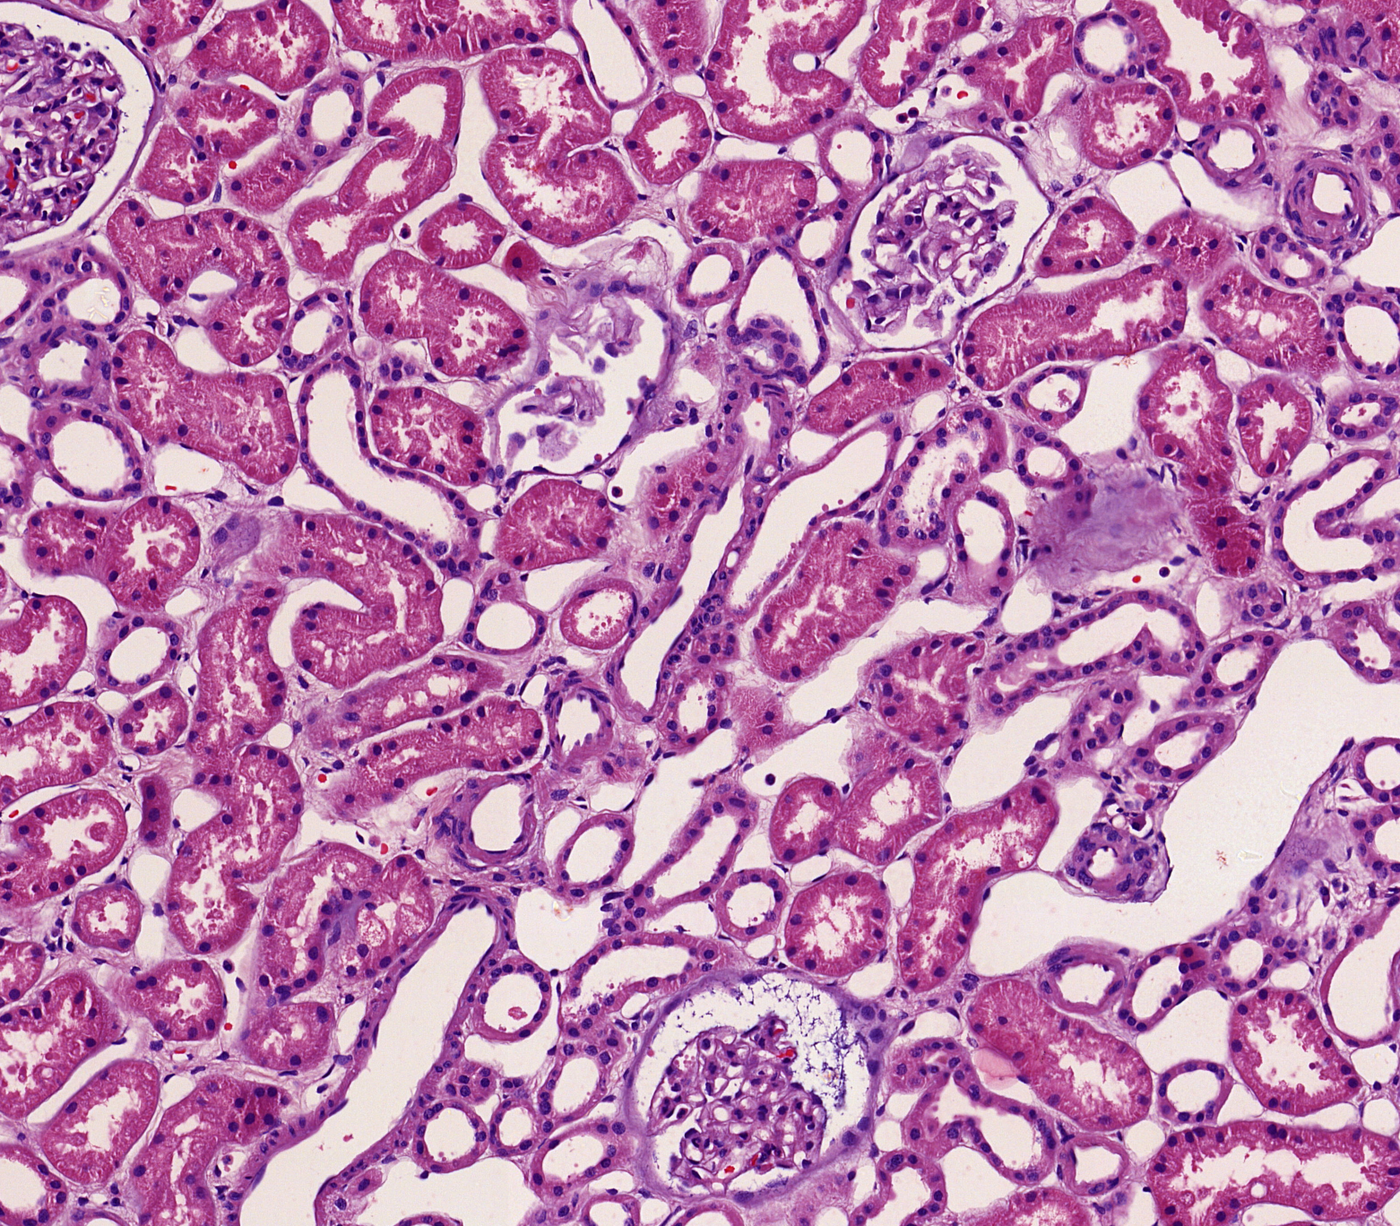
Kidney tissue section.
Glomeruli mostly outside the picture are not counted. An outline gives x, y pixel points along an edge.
3 glomeruli, none sclerosed.
Normal:
- 112,0 0,0 0,280 129,197 181,112 145,28 (cut by the edge)
- 831,967 728,963 640,1016 628,1120 663,1221 765,1203 847,1143 888,1048
- 991,121 960,117 908,139 857,183 831,224 822,281 844,336 898,357 955,339 1011,293 1056,206 1037,151